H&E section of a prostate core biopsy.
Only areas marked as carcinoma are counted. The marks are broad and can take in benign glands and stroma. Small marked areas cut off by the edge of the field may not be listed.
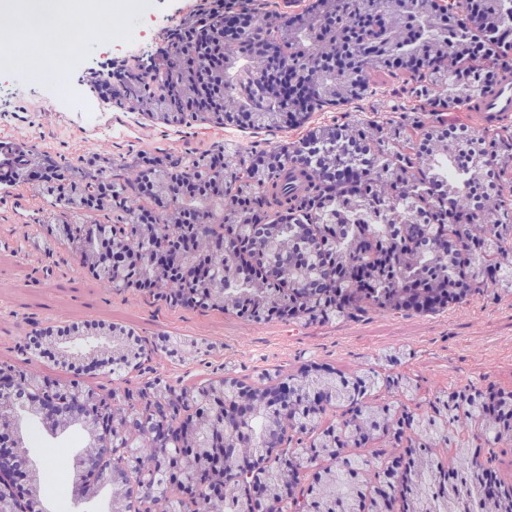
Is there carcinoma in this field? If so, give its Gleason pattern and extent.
Yes: prostatic adenocarcinoma, Gleason pattern 4.
Pattern 4 in about 85% of the tissue.
No cribriform glands.